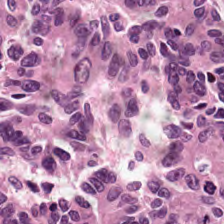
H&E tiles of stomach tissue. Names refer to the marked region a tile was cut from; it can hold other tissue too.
Tissue type: tumor epithelium.
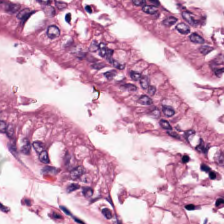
Tissue type: tumor epithelium.
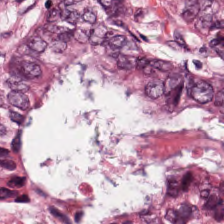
Tissue type: tumor epithelium.
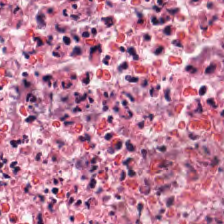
Tissue type: debris.